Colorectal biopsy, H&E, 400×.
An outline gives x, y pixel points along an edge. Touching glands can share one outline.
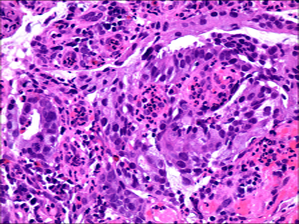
Tumor:
(0, 0) (0, 38) (23, 6) (69, 11) (0, 77) (0, 223) (141, 223) (167, 206) (175, 223) (242, 223) (227, 205) (260, 181) (250, 157) (275, 160) (277, 176) (294, 157) (273, 128) (298, 120) (298, 43) (226, 32) (298, 34) (269, 13) (298, 0); excluding (202, 43) (202, 45) (199, 47) (194, 43) (189, 47) (173, 51) (168, 47) (169, 43) (172, 40) (188, 34) (196, 36)
Impression: colorectal adenocarcinoma.